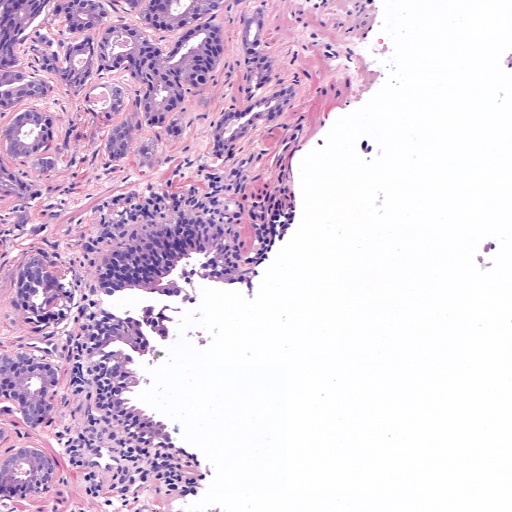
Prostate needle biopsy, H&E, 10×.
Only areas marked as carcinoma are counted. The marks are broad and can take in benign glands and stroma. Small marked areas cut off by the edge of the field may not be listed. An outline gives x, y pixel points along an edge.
Adenocarcinoma, Gleason pattern 4 in about 15% and pattern 3 in about 5% of the tissue.
Pattern 4:
(0, 350) (0, 396) (10, 400) (21, 421) (32, 428) (52, 407) (61, 385) (62, 363) (48, 348)
(0, 0) (0, 71) (16, 65) (28, 68) (55, 95) (82, 88) (102, 73) (121, 74) (140, 88) (113, 123) (104, 151) (113, 163) (123, 157) (140, 134) (154, 126) (175, 137) (187, 133) (189, 120) (180, 113) (190, 95) (206, 88) (215, 78) (231, 39) (223, 25) (203, 24) (189, 29) (166, 52) (143, 29) (120, 18) (105, 28) (96, 43) (85, 36) (58, 55) (50, 33) (33, 27) (54, 0)
Pattern 3:
(50, 449) (27, 441) (0, 455) (0, 511) (9, 511) (17, 500) (31, 500) (52, 491) (59, 479) (60, 464)
(59, 11) (70, 35) (95, 29) (116, 11) (132, 12) (147, 28) (171, 35) (228, 6) (224, 6) (230, 0) (63, 0)